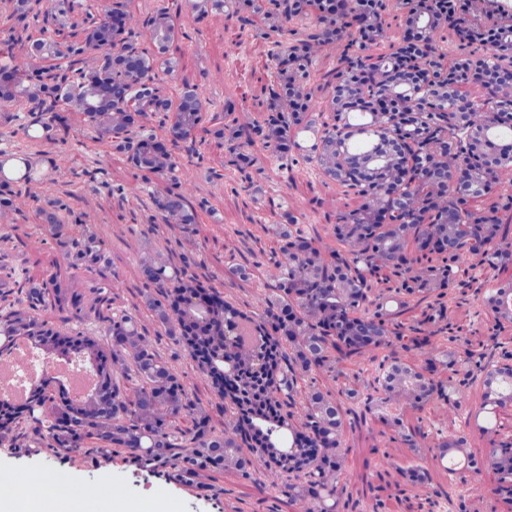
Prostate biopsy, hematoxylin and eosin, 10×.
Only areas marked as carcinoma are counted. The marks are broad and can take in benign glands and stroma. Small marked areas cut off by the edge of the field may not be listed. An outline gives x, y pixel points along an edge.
Adenocarcinoma of the prostate, Gleason pattern 4 in nearly all of the tissue.
Cribriform pattern: absent.
Pattern 4:
(0, 0) (2, 349) (188, 511) (511, 511) (511, 59) (403, 0)